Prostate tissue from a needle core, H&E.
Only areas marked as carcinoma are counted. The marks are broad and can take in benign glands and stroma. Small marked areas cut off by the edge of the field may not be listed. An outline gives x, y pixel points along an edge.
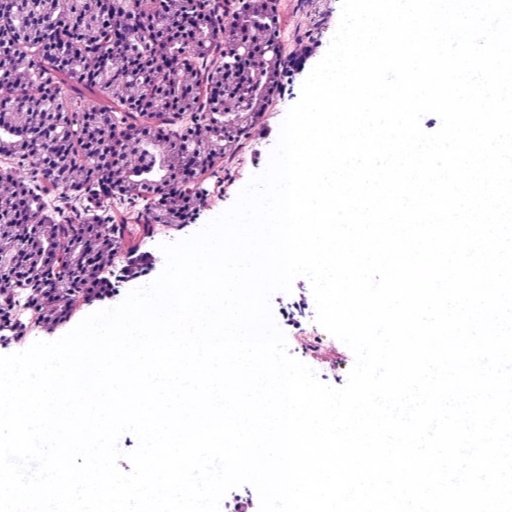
Adenocarcinoma, Gleason pattern 4 in nearly all of the tissue.
Pattern 4:
296,0 0,0 0,332 53,326 221,202 289,88